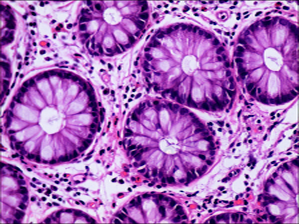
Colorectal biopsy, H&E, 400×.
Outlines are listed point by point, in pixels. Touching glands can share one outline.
Glands:
(0, 162) (0, 223) (22, 223) (28, 194) (21, 171) (16, 166)
(71, 71) (50, 69) (31, 77) (11, 102) (6, 132) (12, 148) (30, 160) (69, 160) (95, 134) (99, 120) (95, 92)
(40, 223) (94, 223) (94, 221) (81, 210) (61, 209) (53, 212)
(87, 0) (81, 10) (80, 40) (91, 54) (113, 55) (137, 42) (148, 16) (146, 0)
(111, 223) (186, 223) (187, 218) (182, 208) (170, 197) (158, 192) (146, 192) (124, 204)
(144, 100) (127, 115) (123, 137) (127, 155) (150, 180) (190, 182) (214, 159) (214, 131) (170, 101)
(161, 27) (144, 51) (142, 67) (148, 85) (190, 107) (220, 111) (236, 87) (221, 43) (211, 31) (194, 25)
(205, 223) (253, 223) (245, 215) (237, 213) (221, 213) (211, 216)
(282, 16) (256, 20) (234, 43) (243, 84) (266, 104) (284, 103) (298, 95) (298, 26)
(298, 157) (279, 166) (263, 181) (263, 204) (273, 223) (298, 223)
The tissue shows benign colorectal glands without dysplasia.